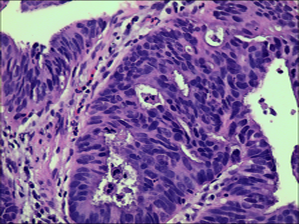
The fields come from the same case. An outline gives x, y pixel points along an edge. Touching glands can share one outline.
Colorectal biopsy, H&E, 400×.
Tumor in the picture above:
104,21 99,18 86,24 71,23 51,37 51,47 45,53 44,47 37,43 19,49 10,37 0,32 0,104 28,117 47,110 58,100 70,76 71,56 76,57 85,45 91,45 91,38 102,31
0,161 0,223 12,223 18,209 11,183 4,176
22,10 24,11 27,9 46,7 53,4 60,4 70,0 21,0
298,0 206,0 170,31 140,35 87,105 73,145 82,166 70,182 72,219 161,223 230,160 241,163 226,202 195,223 298,223 291,204 265,211 276,200 274,159 235,99 256,86 254,67 281,57 298,105
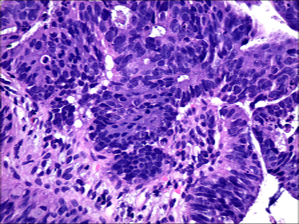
Tumor in the picture above:
0,0 0,30 17,28 0,35 0,66 25,81 33,99 50,101 46,123 55,130 73,122 66,98 96,84 104,69 92,26 113,43 120,80 84,94 79,104 94,102 95,149 113,153 111,168 136,189 175,164 152,144 172,133 177,108 191,97 248,100 251,109 298,86 298,39 242,50 254,35 251,18 228,0 54,0 51,20 13,48 7,46 45,18 49,0
7,107 0,107 0,145 7,139 6,133 12,123 12,117 7,111
0,203 0,223 93,223 85,208 62,198 44,206 28,190
241,107 220,109 226,128 222,161 182,193 187,223 239,223 258,194 262,170
298,91 274,104 255,108 253,112 253,133 260,145 267,172 279,182 277,190 270,197 270,204 284,190 298,199 298,127 289,138 288,152 280,152 274,145 279,135 276,130 280,125 279,120 298,104
269,0 291,28 298,30 298,0
Impression: colorectal adenocarcinoma.